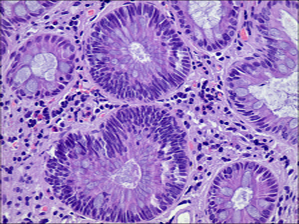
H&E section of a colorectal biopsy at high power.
This is low-grade dysplasia (intraepithelial neoplasia).